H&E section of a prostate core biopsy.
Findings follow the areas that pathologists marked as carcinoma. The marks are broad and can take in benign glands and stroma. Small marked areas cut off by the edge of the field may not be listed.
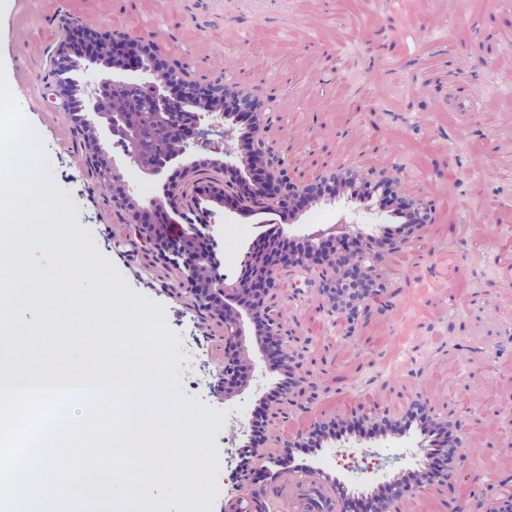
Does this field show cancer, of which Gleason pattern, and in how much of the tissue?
No carcinoma. Benign prostate.